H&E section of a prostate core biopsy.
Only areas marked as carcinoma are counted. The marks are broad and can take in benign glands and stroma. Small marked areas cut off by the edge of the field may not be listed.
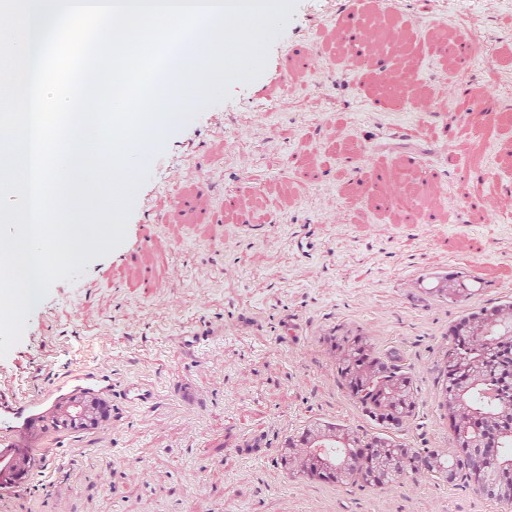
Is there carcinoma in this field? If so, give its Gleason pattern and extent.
Yes: adenocarcinoma, Gleason pattern 4.
Pattern 4 in about 20% of the tissue.